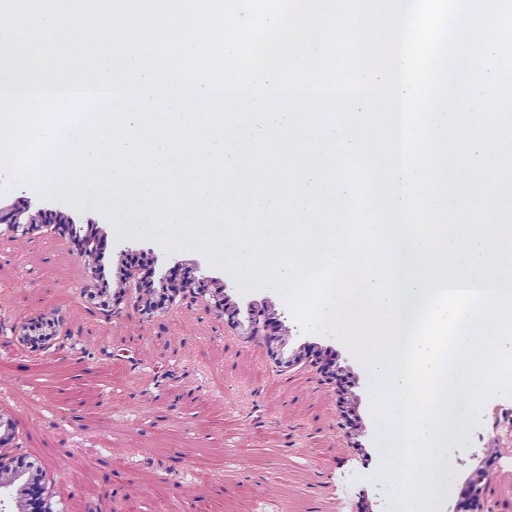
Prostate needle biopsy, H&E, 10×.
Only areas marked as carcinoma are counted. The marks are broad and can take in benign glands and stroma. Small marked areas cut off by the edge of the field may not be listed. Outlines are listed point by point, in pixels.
Benign prostatic tissue; no carcinoma.